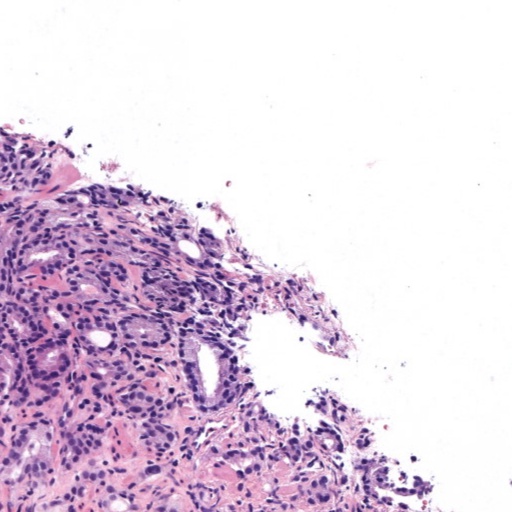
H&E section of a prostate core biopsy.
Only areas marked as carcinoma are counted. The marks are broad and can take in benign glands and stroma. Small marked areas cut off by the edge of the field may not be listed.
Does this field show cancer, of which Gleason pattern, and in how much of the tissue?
Yes: prostatic adenocarcinoma, Gleason pattern 4.
Pattern 4 in about 80% of the tissue.
Cribriform pattern: absent.